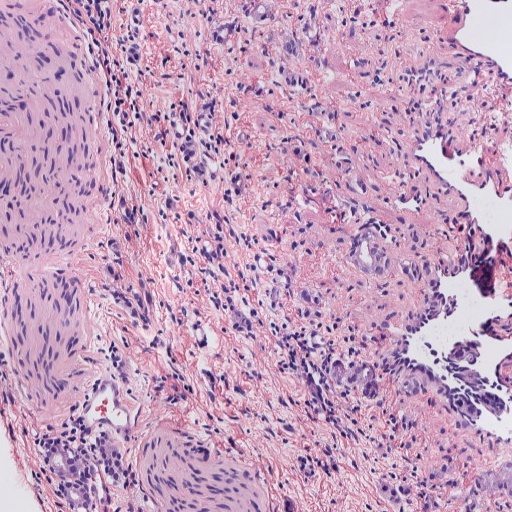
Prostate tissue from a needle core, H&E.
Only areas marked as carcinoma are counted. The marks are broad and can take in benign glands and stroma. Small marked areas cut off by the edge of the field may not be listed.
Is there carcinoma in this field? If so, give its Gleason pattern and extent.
Yes: adenocarcinoma, Gleason patterns 5 and 3.
Pattern 5 in about 30% and pattern 3 in under 5% of the tissue.